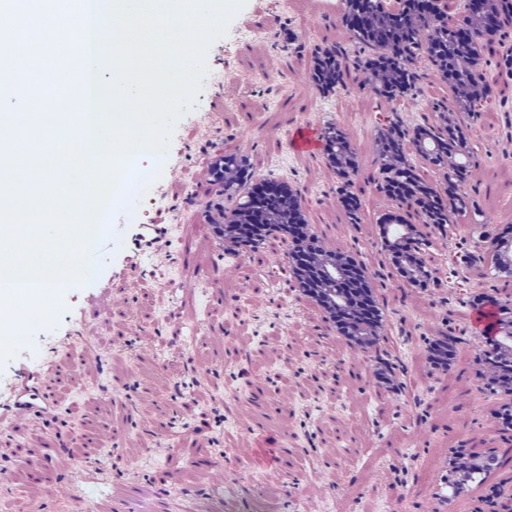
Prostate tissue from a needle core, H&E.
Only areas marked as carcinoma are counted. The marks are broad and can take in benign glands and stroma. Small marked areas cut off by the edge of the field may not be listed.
Diagnosis: adenocarcinoma
Gleason pattern 4: about 40% of the tissue
Cribriform pattern: absent.